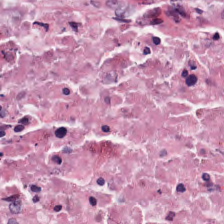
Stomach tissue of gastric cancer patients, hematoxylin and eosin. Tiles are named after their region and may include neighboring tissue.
Region of debris.
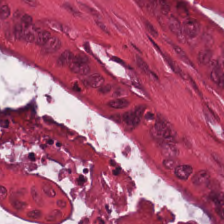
Region of tumor epithelium.
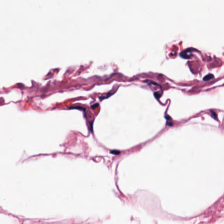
Region of adipose tissue.
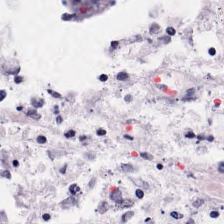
Region of debris.